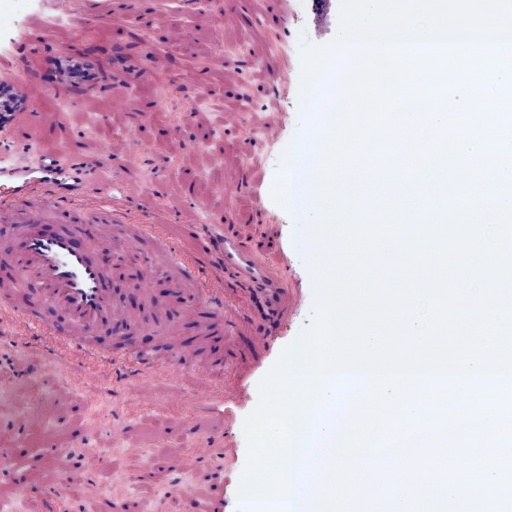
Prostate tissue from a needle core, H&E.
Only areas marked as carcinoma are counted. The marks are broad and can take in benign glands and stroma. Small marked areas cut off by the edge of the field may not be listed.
Benign prostatic tissue; no carcinoma.